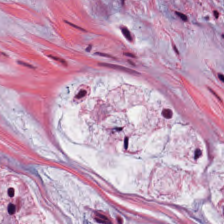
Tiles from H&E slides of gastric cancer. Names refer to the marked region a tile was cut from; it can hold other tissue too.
Region of mucin.